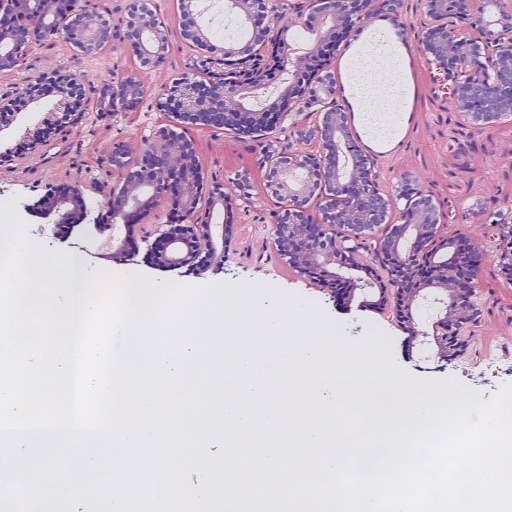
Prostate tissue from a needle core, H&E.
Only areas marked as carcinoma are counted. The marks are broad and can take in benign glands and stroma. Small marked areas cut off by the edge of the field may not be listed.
Adenocarcinoma of the prostate, Gleason pattern 3 in nearly all of the tissue.